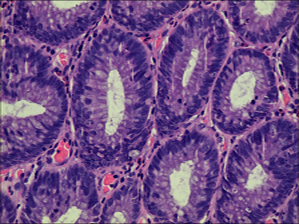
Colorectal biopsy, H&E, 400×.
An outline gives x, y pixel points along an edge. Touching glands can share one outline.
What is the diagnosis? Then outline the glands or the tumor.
Low-grade dysplasia (intraepithelial neoplasia).
Glands:
(34, 46) (0, 52) (0, 169) (49, 148) (65, 116) (65, 87) (50, 58)
(0, 192) (0, 223) (13, 223) (16, 207) (4, 194)
(12, 31) (34, 35) (50, 46) (66, 42) (100, 19) (106, 0) (15, 0)
(94, 176) (80, 166) (71, 166) (63, 174) (36, 172) (26, 206) (20, 212) (22, 222) (95, 223) (99, 204)
(123, 32) (99, 35) (81, 56) (74, 78) (75, 154) (90, 168) (135, 161) (148, 136) (149, 55) (135, 36)
(135, 181) (129, 182) (105, 201) (100, 223) (136, 223) (139, 214) (139, 201)
(110, 0) (113, 5) (113, 17) (128, 29) (136, 28) (139, 30) (153, 29) (164, 18) (176, 10) (186, 7) (189, 0)
(196, 131) (167, 142) (150, 163) (144, 205) (154, 223) (203, 223) (218, 169) (214, 143)
(211, 8) (189, 15) (162, 50) (154, 112) (162, 137) (204, 108) (207, 89) (225, 57) (227, 27)
(250, 48) (234, 52) (213, 91) (216, 99) (212, 104) (212, 119) (226, 133) (242, 133) (257, 117) (263, 117) (268, 105) (277, 99) (267, 57)
(298, 123) (284, 118) (268, 122) (233, 147) (217, 192) (214, 216) (220, 223) (264, 223) (298, 182)
(227, 1) (229, 21) (246, 41) (277, 40) (286, 33) (298, 14) (298, 0)
(298, 22) (282, 48) (284, 75) (295, 91) (298, 91)
(298, 192) (295, 193) (293, 199) (289, 200) (284, 210) (285, 213) (282, 215) (282, 223) (298, 223)